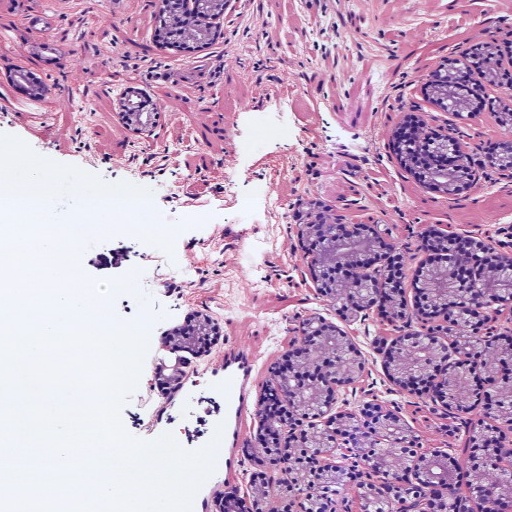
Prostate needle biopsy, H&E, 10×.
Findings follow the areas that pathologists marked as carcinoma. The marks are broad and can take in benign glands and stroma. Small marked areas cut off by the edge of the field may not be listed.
Prostatic adenocarcinoma, Gleason pattern 4 in about 25% of the tissue.
No cribriform glands.